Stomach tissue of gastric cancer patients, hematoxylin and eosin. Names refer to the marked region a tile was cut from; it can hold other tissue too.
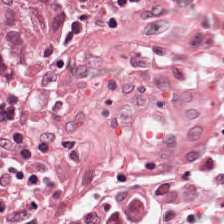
Tissue type: stroma.